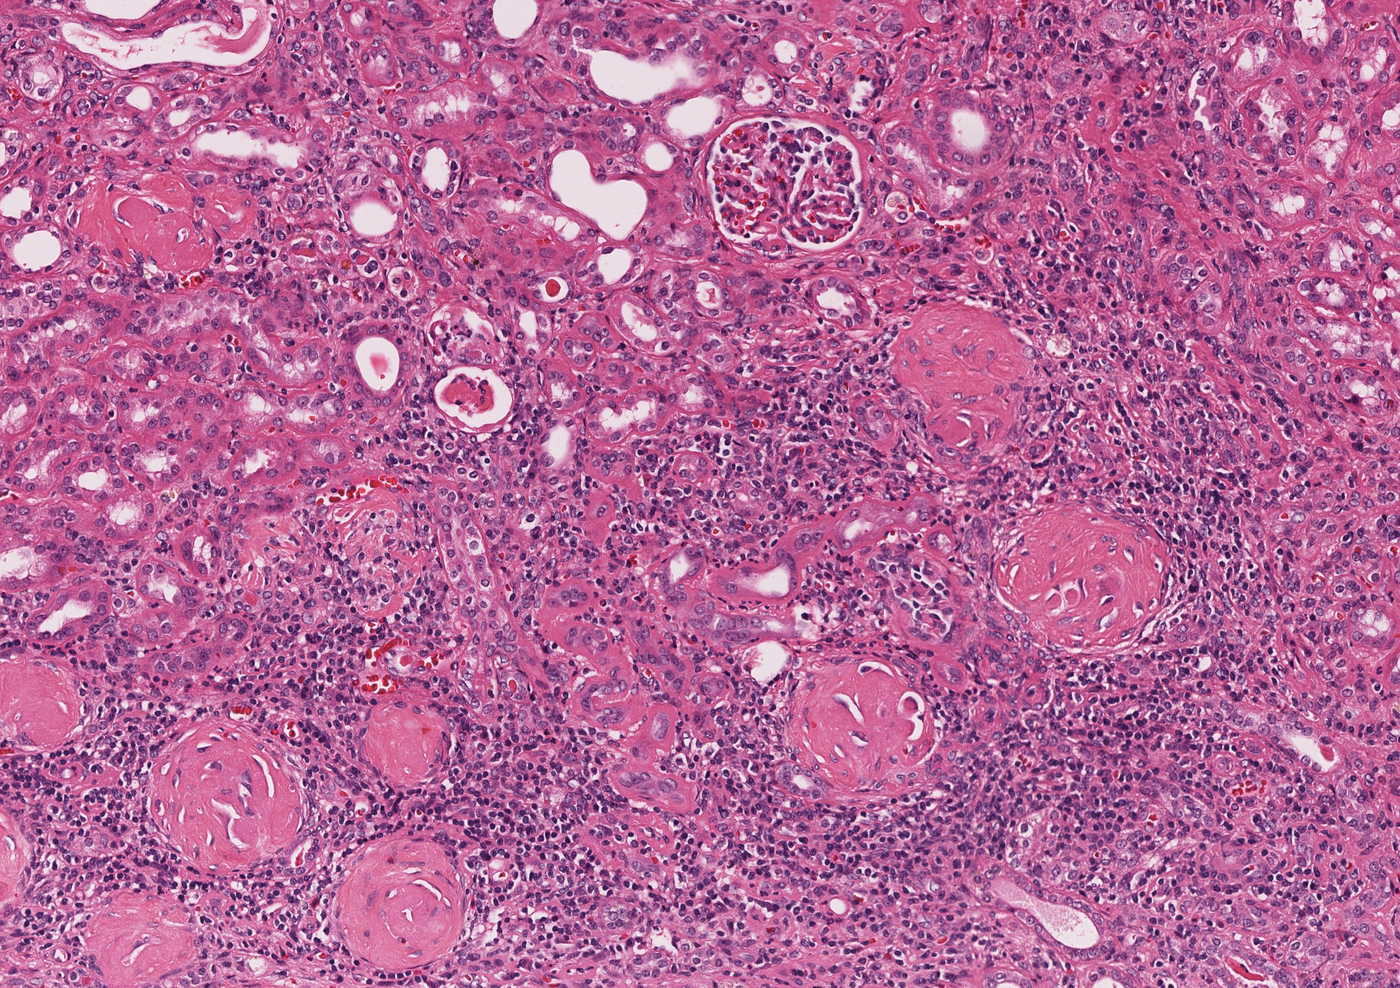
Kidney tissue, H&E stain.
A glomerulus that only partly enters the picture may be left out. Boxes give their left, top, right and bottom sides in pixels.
10 glomeruli: 1 non-sclerosed and 9 sclerotic, so 90% are sclerotic.
Sclerotic:
- left=0, top=660, right=96, bottom=755 (cut by the edge)
- left=57, top=170, right=258, bottom=291
- left=78, top=876, right=217, bottom=987 (cut by the edge)
- left=151, top=717, right=319, bottom=880
- left=315, top=834, right=475, bottom=972
- left=365, top=700, right=458, bottom=793
- left=793, top=649, right=945, bottom=797
- left=894, top=296, right=1052, bottom=458
- left=986, top=509, right=1188, bottom=651
Non-sclerosed:
- left=702, top=120, right=872, bottom=260